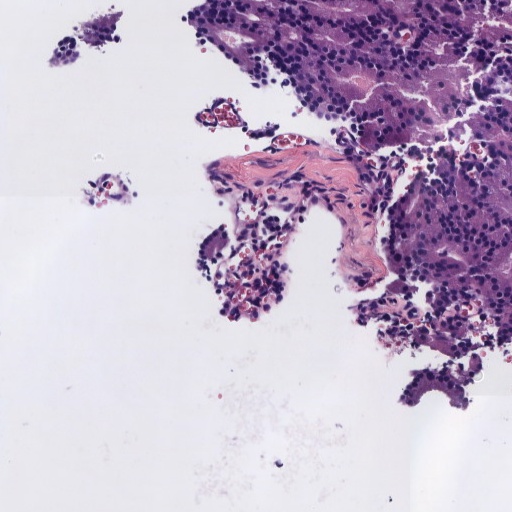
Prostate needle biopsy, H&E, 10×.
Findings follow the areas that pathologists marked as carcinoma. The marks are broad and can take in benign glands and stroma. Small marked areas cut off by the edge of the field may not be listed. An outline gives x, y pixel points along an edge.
Adenocarcinoma, Gleason pattern 4 in about 55% of the tissue.
There is a cribriform component.
Pattern 4:
(204, 0) (191, 22) (246, 73) (273, 70) (362, 151) (413, 157) (393, 272) (435, 320) (480, 312) (511, 343) (511, 0)